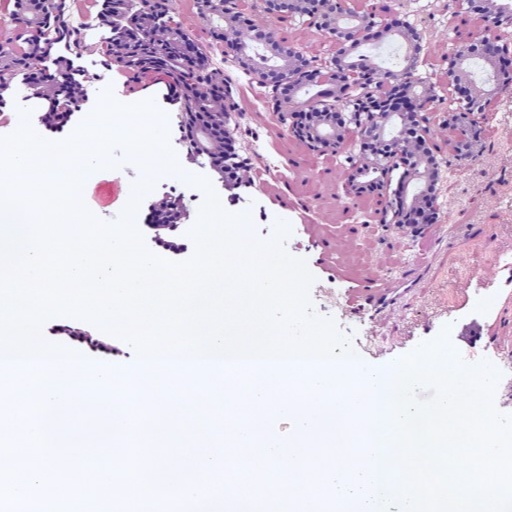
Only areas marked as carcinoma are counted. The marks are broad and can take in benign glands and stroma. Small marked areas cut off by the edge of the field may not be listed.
Prostate biopsy, hematoxylin and eosin, 10×.
Diagnosis: prostatic adenocarcinoma
Gleason pattern 4: about 80% of the tissue